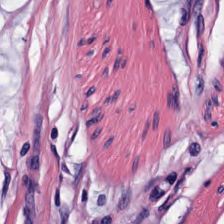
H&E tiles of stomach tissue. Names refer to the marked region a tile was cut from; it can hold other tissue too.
Region of smooth muscle.
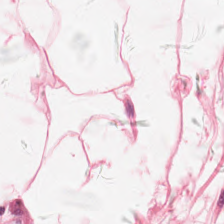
Region of adipose tissue.
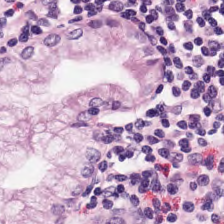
Region of normal gastric mucosa.
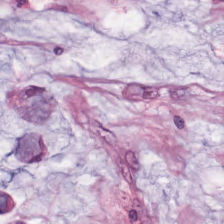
Region of mucin.
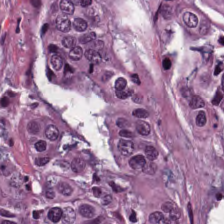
Region of tumor epithelium.
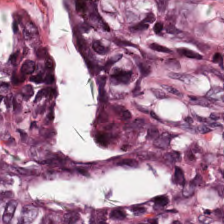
Region of tumor epithelium.
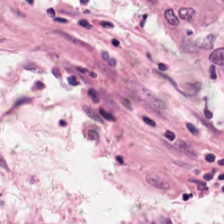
Region of stroma.
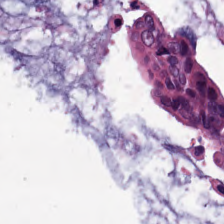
Region of mucin.